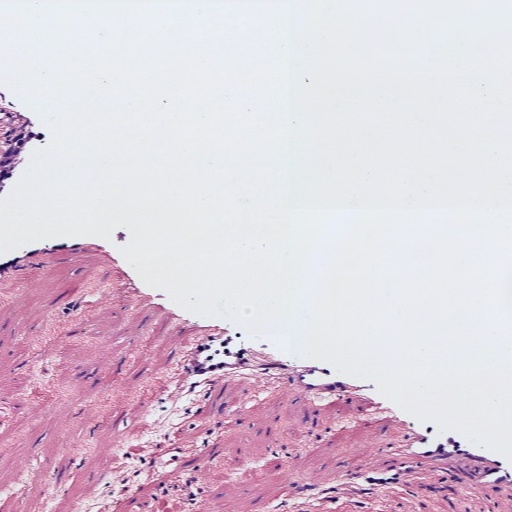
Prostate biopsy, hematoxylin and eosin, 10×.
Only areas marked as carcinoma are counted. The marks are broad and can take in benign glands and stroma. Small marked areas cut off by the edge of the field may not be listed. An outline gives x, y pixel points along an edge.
No carcinoma. Benign prostate.